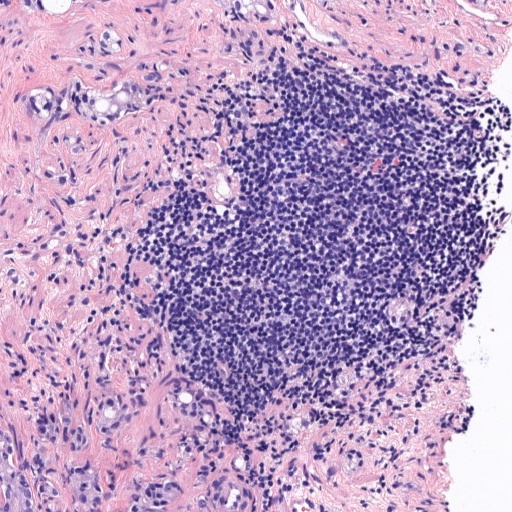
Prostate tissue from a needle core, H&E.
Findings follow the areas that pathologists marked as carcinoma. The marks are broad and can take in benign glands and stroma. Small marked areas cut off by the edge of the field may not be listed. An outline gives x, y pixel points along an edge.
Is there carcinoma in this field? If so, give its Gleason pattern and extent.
Yes: prostatic adenocarcinoma, Gleason pattern 4.
Pattern 4 in under 5% of the tissue.
No cribriform glands.
Pattern 4:
(70, 391) (55, 395) (55, 414) (51, 410) (42, 410) (37, 415) (35, 429) (42, 448) (31, 453) (25, 467) (21, 465) (12, 434) (0, 427) (0, 511) (34, 511) (30, 490) (35, 482) (44, 479) (44, 461) (54, 448) (60, 448) (73, 459) (86, 451) (90, 443) (88, 433) (77, 419) (73, 408) (74, 396)